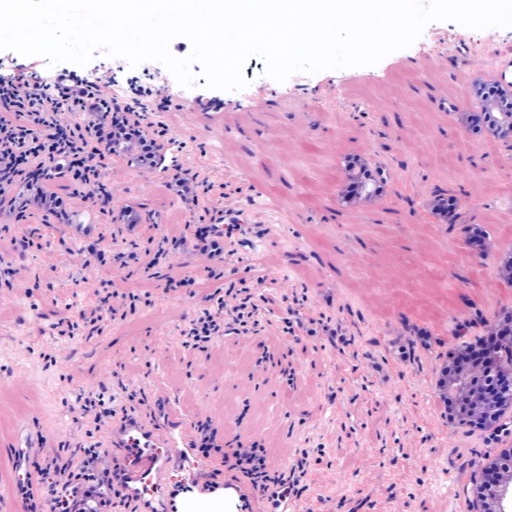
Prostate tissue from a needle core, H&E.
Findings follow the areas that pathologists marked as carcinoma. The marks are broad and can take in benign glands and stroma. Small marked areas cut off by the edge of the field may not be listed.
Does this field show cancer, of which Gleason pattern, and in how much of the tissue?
Yes: adenocarcinoma of the prostate, Gleason pattern 4.
Pattern 4 in under 5% of the tissue.
No cribriform glands.